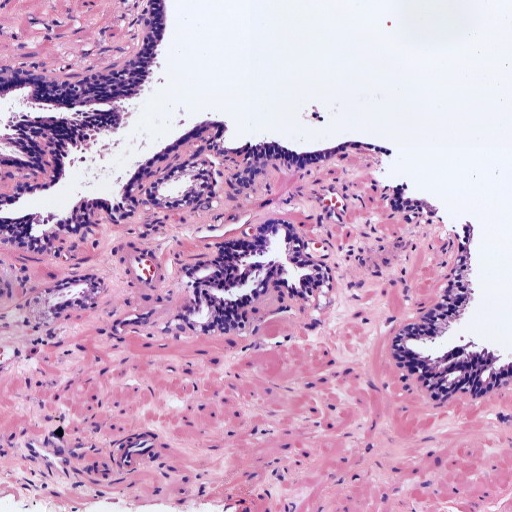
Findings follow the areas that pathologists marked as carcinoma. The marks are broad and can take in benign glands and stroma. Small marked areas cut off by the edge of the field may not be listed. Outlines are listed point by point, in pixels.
H&E section of a prostate core biopsy.
Benign prostatic tissue; no carcinoma.